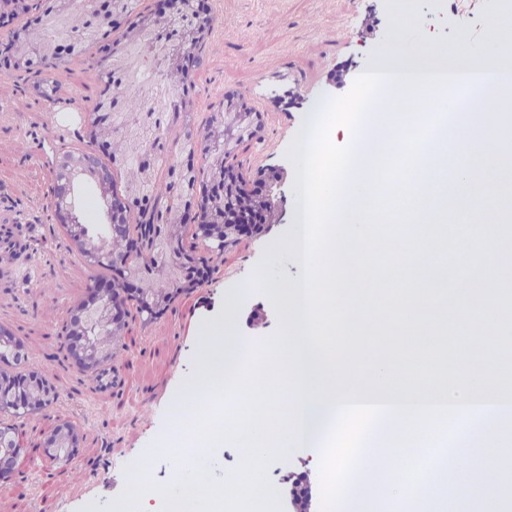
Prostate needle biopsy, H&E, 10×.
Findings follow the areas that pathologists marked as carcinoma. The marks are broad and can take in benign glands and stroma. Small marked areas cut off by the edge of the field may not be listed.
Adenocarcinoma of the prostate, Gleason pattern 3 in about 70% of the tissue.